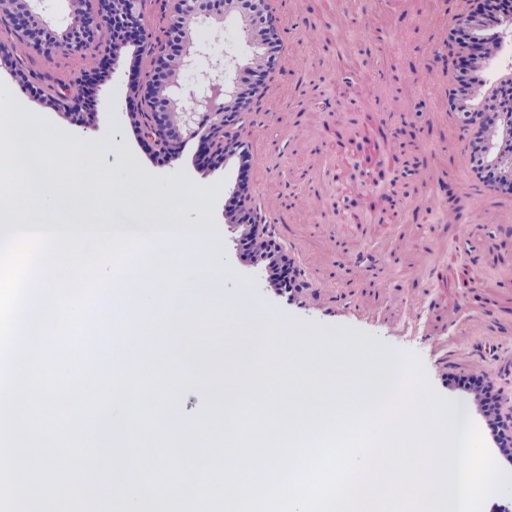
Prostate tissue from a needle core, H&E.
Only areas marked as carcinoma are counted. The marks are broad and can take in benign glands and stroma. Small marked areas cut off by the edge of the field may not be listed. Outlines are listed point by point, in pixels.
No carcinoma. Benign prostate.